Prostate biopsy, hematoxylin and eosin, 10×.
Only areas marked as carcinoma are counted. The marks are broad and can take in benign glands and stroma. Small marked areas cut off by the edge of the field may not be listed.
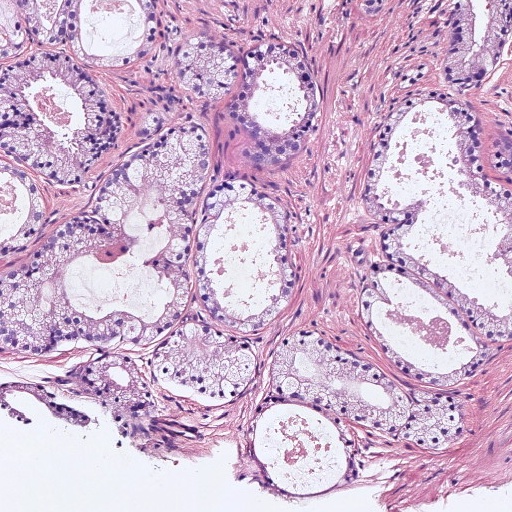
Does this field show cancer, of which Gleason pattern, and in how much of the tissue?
Yes: adenocarcinoma of the prostate, Gleason pattern 3.
Pattern 3 in about 75% of the tissue.